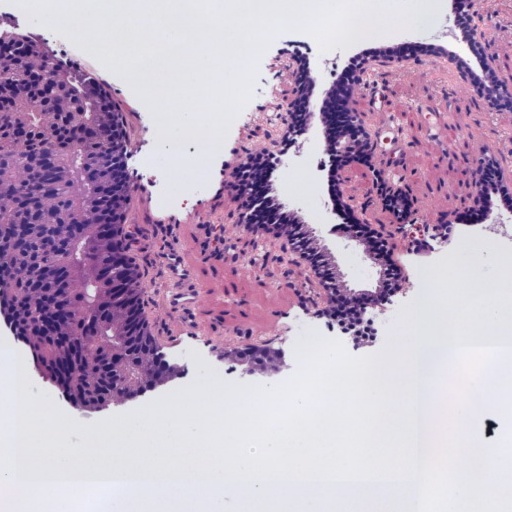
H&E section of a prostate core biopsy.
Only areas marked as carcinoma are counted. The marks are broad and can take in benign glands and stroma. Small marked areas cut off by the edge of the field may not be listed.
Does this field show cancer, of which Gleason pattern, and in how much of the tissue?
Yes: prostatic adenocarcinoma, Gleason pattern 4.
Pattern 4 in about 35% of the tissue.
Cribriform glands are present.